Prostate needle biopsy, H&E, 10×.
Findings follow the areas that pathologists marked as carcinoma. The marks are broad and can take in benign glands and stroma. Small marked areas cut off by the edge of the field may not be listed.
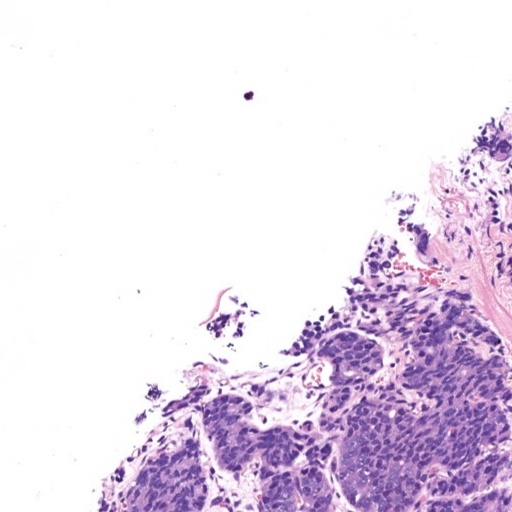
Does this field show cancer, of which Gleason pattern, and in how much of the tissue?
Yes: adenocarcinoma, Gleason pattern 5.
Pattern 5 in about 60% of the tissue.